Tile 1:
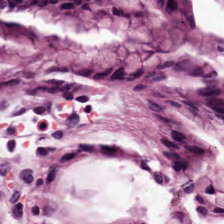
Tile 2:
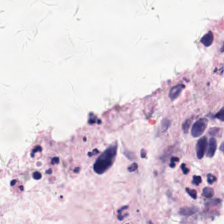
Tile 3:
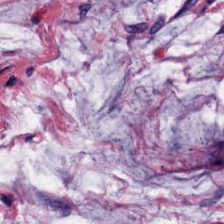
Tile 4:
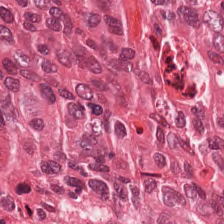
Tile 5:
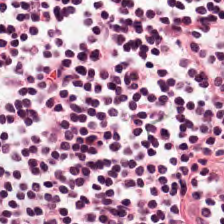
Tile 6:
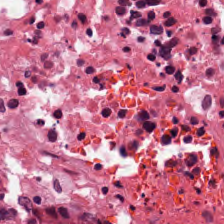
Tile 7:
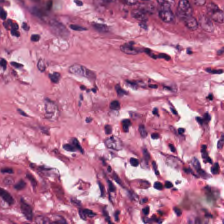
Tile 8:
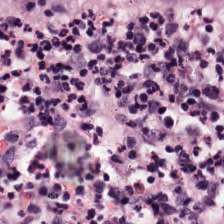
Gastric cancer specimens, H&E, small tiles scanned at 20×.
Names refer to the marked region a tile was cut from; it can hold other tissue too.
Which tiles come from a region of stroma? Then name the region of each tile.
Tile 7.
Tile 1: normal gastric mucosa.
Tile 2: debris.
Tile 3: mucin.
Tile 4: tumor epithelium.
Tile 5: lymphocyte aggregate.
Tile 6: debris.
Tile 7: stroma.
Tile 8: lymphocyte aggregate.